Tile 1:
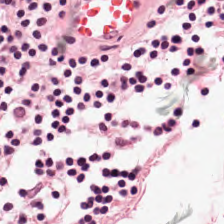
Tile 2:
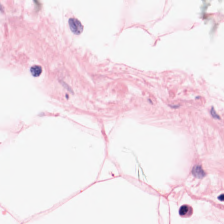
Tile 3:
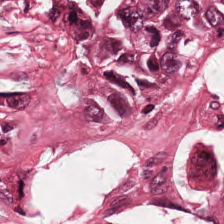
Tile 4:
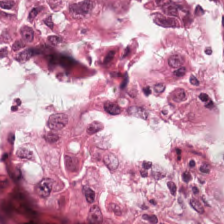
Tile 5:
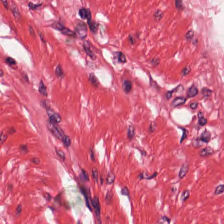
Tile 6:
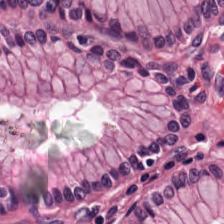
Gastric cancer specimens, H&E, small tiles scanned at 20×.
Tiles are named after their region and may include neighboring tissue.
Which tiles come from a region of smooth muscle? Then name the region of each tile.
Tile 5.
Tile 1: lymphocyte aggregate.
Tile 2: adipose tissue.
Tile 3: tumor epithelium.
Tile 4: tumor epithelium.
Tile 5: smooth muscle.
Tile 6: normal gastric mucosa.